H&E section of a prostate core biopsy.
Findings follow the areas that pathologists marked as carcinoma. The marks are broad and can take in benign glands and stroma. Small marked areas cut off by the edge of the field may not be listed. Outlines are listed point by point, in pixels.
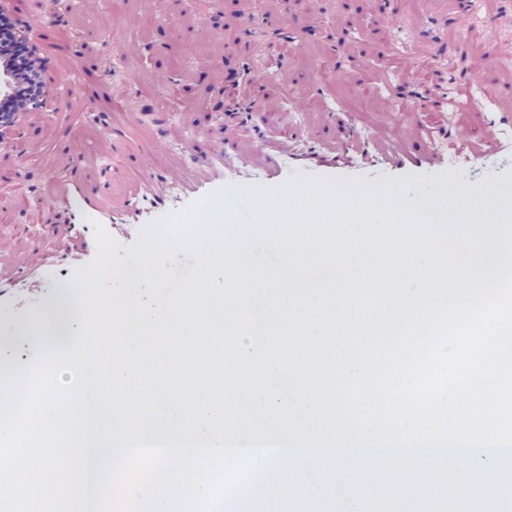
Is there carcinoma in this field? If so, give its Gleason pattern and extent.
Benign prostatic tissue; no carcinoma.